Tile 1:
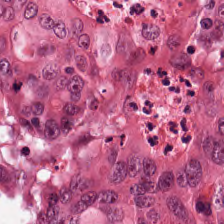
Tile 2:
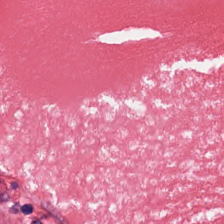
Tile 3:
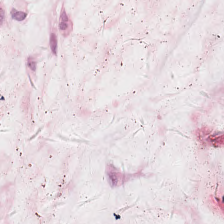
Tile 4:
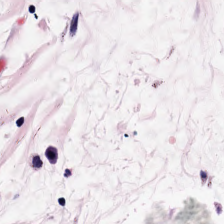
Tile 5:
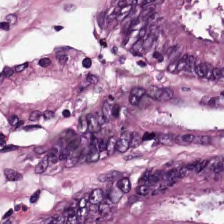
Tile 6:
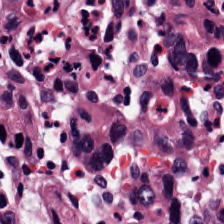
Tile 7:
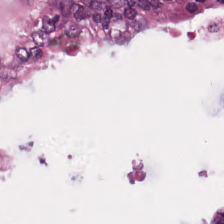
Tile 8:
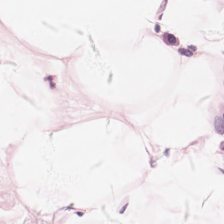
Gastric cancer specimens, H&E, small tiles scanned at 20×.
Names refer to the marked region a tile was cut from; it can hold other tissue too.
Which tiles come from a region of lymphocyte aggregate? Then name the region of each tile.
None of them.
Tile 1: tumor epithelium.
Tile 2: debris.
Tile 3: mucin.
Tile 4: mucin.
Tile 5: tumor epithelium.
Tile 6: tumor epithelium.
Tile 7: mucin.
Tile 8: adipose tissue.